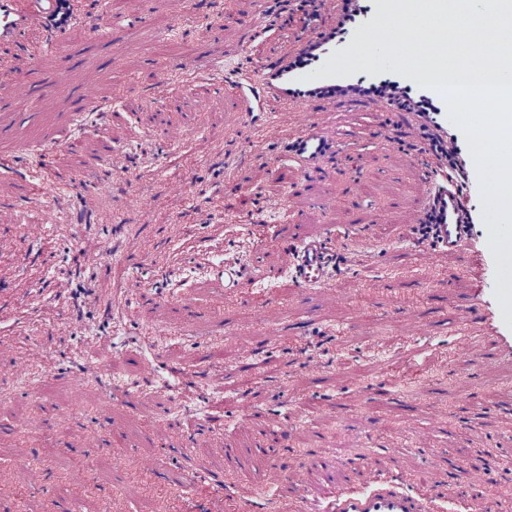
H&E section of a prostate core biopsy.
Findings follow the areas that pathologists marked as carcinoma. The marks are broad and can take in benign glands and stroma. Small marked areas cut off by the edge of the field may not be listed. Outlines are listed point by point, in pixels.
No carcinoma. Benign prostate.